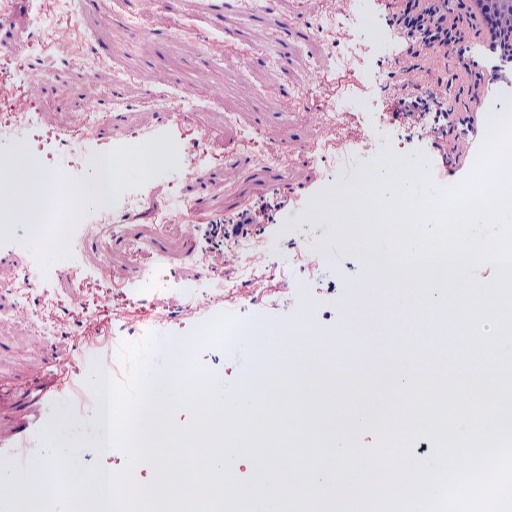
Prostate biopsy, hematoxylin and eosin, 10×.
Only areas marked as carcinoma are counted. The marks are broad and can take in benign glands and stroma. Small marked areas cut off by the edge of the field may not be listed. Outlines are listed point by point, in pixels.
No carcinoma. Benign prostate.